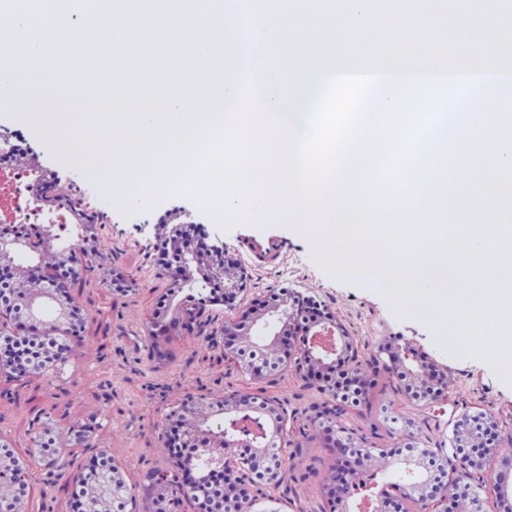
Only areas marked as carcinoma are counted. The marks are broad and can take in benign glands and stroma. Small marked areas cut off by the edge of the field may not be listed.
Prostate biopsy, hematoxylin and eosin, 10×.
Diagnosis: adenocarcinoma
Gleason pattern 3: about 55% of the tissue